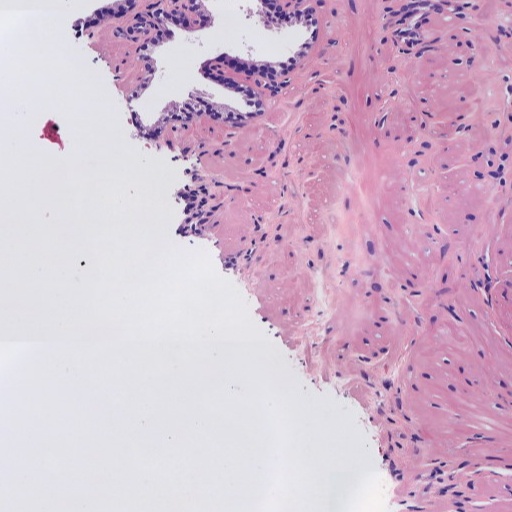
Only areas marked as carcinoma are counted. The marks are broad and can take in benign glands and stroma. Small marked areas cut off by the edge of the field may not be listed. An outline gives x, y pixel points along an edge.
Prostate biopsy, hematoxylin and eosin, 10×.
No carcinoma. Benign prostate.